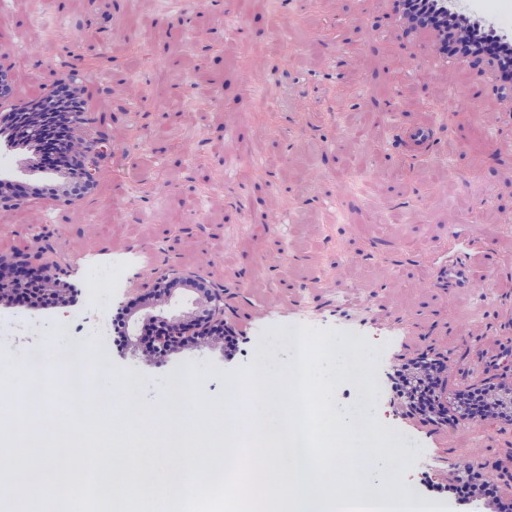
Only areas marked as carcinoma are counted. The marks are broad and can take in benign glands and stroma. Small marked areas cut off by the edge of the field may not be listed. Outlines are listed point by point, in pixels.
Prostate biopsy, hematoxylin and eosin, 10×.
Benign prostatic tissue; no carcinoma.